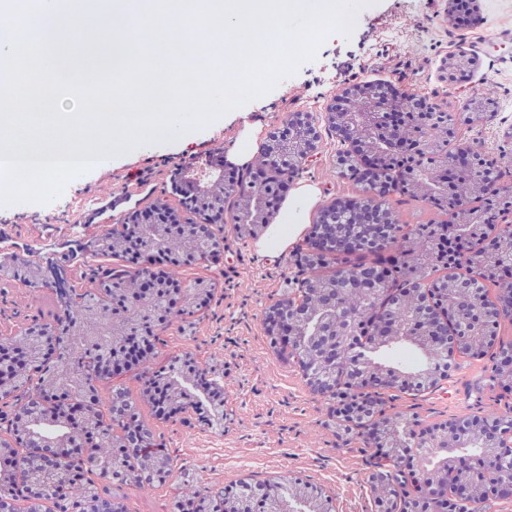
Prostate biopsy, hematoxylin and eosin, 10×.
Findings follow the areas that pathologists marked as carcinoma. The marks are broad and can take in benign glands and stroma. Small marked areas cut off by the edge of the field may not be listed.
Adenocarcinoma, Gleason pattern 4 in about 90% of the tissue.